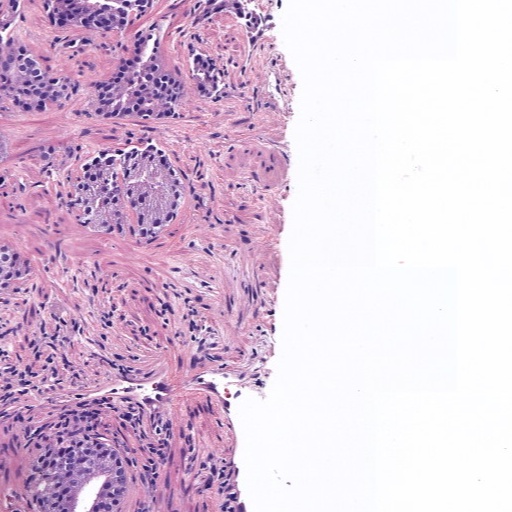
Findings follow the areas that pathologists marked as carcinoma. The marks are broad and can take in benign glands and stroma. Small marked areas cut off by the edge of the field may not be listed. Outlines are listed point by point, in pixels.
Prostate biopsy, hematoxylin and eosin, 10×.
Adenocarcinoma of the prostate, Gleason pattern 4 in about 35% of the tissue.
Cribriform pattern: absent.
Pattern 4:
(274, 0) (0, 0) (0, 292) (25, 284) (32, 255) (71, 223) (143, 242) (176, 228) (188, 188) (164, 131) (183, 103) (224, 93) (225, 53) (259, 36)